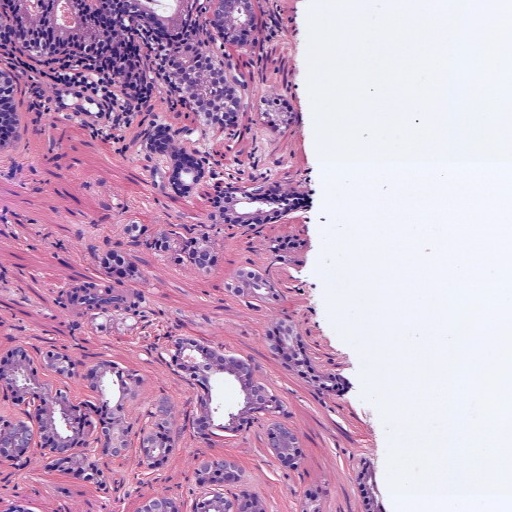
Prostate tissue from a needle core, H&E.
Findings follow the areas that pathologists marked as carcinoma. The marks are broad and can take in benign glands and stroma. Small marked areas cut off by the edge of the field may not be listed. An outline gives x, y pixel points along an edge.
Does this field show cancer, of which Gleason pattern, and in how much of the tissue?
Yes: adenocarcinoma, Gleason pattern 3.
Pattern 3 in about 20% of the tissue.
Pattern 3:
(0, 344) (0, 498) (39, 493) (72, 511) (275, 511) (253, 469) (185, 430) (164, 383) (137, 360) (62, 325)